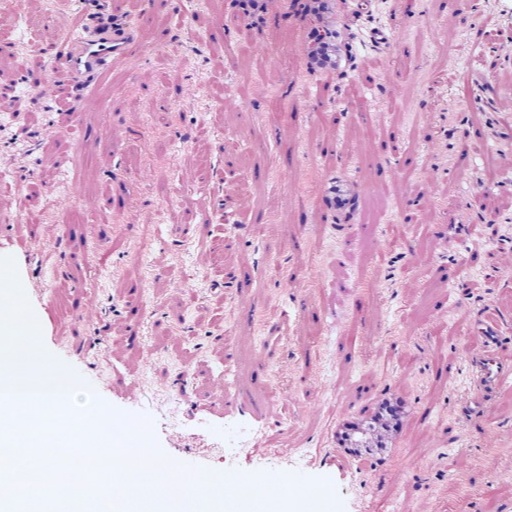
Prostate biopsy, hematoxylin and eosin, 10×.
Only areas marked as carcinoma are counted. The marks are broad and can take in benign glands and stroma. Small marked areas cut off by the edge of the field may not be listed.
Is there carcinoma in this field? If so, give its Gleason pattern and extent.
Benign prostatic tissue; no carcinoma.